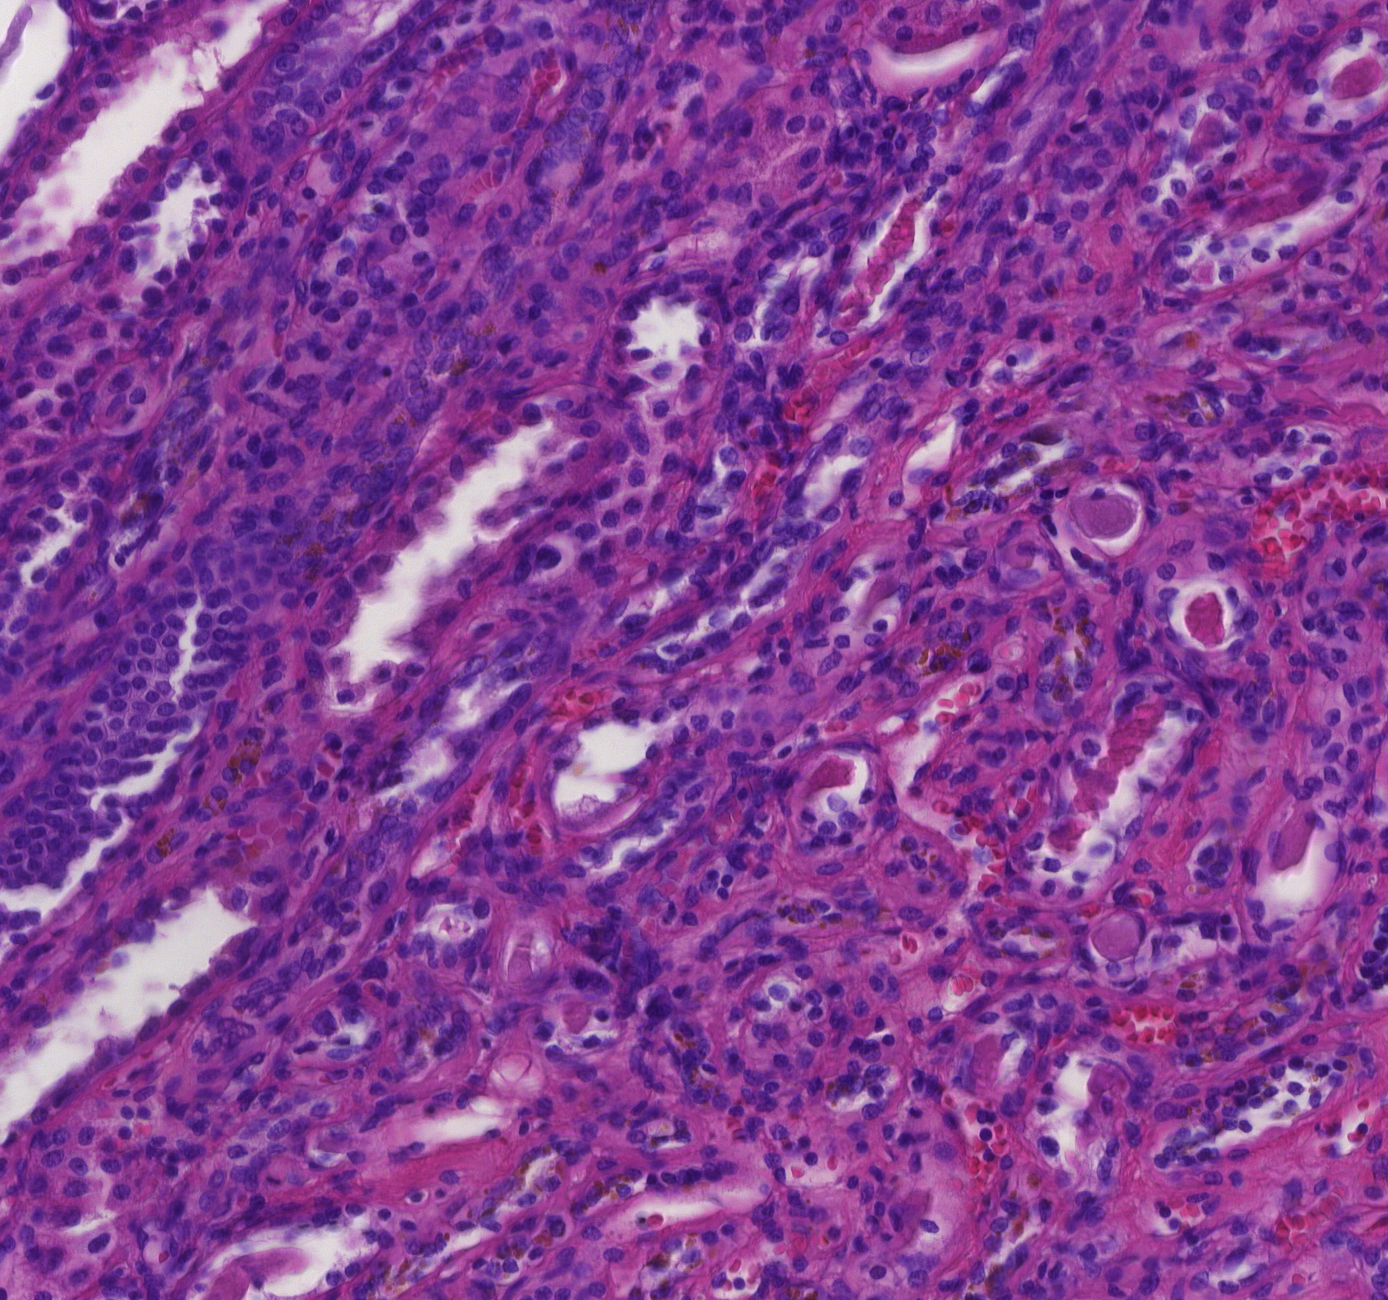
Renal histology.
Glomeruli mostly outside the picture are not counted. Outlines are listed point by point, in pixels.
This field holds no glomerulus.